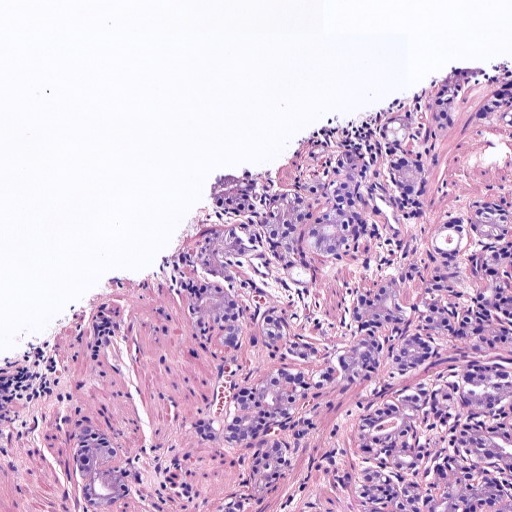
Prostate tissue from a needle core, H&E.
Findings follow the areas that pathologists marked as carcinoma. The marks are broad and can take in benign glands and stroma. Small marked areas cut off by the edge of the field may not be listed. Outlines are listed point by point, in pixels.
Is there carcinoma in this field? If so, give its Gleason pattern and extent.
Yes: prostatic adenocarcinoma, Gleason pattern 4.
Pattern 4 in about 65% of the tissue.
Pattern 4:
511,203 424,228 403,129 379,128 186,234 170,259 186,326 249,371 222,428 186,424 247,456 207,511 511,511
511,81 495,88 474,107 473,125 478,135 511,143